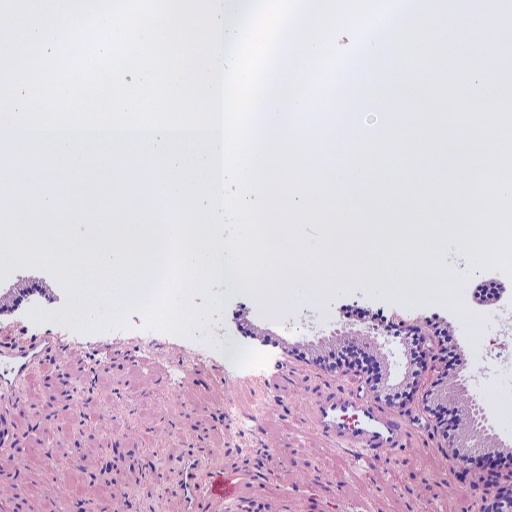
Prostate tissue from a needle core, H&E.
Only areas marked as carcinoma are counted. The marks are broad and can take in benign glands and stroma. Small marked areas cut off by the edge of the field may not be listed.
Benign prostatic tissue; no carcinoma.